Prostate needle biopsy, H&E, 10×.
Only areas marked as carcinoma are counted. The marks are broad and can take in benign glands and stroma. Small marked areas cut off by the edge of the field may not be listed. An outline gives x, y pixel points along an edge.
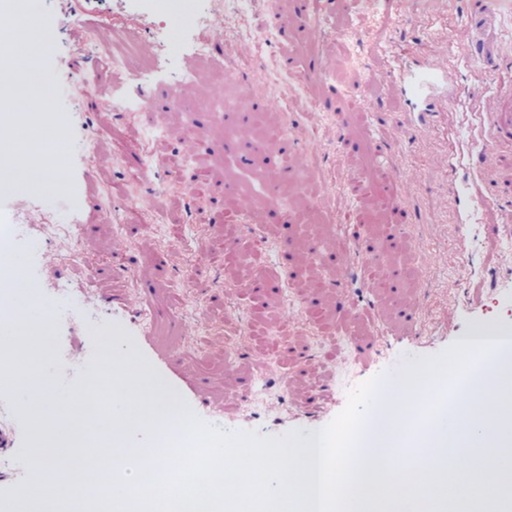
No carcinoma. Benign prostate.